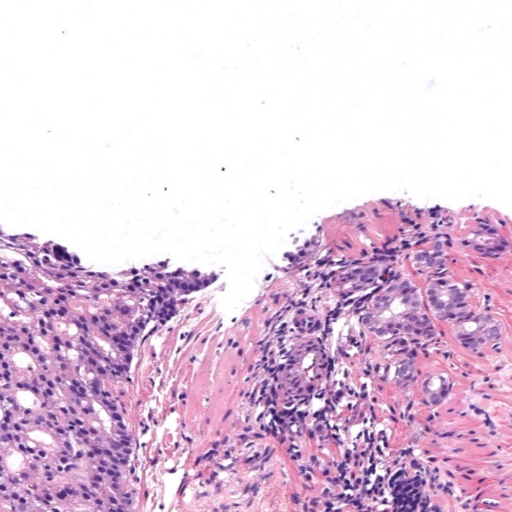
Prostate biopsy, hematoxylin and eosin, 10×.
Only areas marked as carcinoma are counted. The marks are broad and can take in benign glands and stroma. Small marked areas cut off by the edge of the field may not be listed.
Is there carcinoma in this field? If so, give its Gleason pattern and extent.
Yes: adenocarcinoma, Gleason pattern 4.
Pattern 4 in about 30% of the tissue.
There is a cribriform component.